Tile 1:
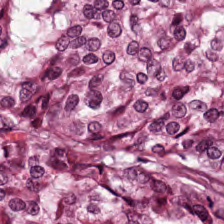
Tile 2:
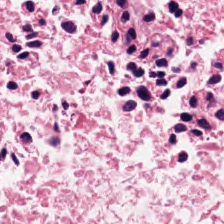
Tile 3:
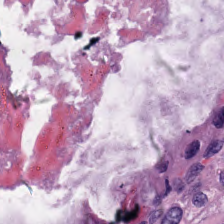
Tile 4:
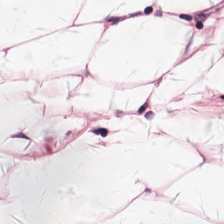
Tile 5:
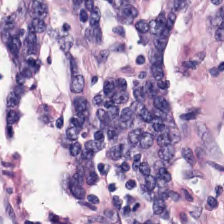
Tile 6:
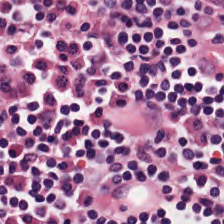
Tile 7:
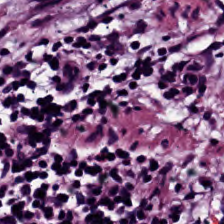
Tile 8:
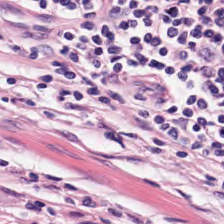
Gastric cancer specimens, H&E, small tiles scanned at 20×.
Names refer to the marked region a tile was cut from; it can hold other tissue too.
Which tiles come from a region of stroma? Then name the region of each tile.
None of them.
Tile 1: tumor epithelium.
Tile 2: debris.
Tile 3: mucus.
Tile 4: adipose tissue.
Tile 5: tumor epithelium.
Tile 6: lymphocyte aggregate.
Tile 7: lymphocyte aggregate.
Tile 8: lymphocyte aggregate.